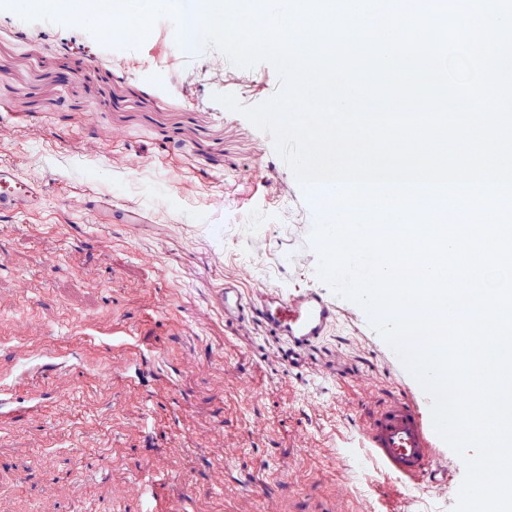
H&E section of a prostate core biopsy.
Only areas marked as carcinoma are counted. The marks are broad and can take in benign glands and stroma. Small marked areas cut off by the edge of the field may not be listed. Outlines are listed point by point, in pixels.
No carcinoma. Benign prostate.